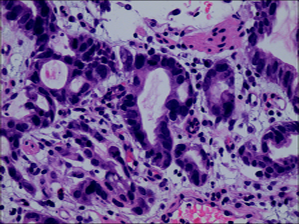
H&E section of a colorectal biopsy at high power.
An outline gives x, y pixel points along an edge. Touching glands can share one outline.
Impression: adenocarcinoma.
Tumor:
0,0 0,15 15,20 34,42 29,64 22,74 28,98 25,107 29,112 20,119 0,113 0,134 10,144 8,154 0,159 6,162 9,174 20,187 34,195 34,187 15,166 16,159 22,154 20,138 24,132 46,127 52,122 55,100 64,106 81,101 114,71 114,53 108,44 88,33 69,39 73,55 55,54 48,41 59,28 49,0 34,0 35,15 20,0
23,223 65,223 55,216 49,216 35,212 27,213
70,122 65,128 64,137 73,137 81,150 90,159 91,163 102,167 106,172 102,188 97,183 86,178 76,185 72,192 72,196 80,204 90,205 91,201 98,197 112,205 129,207 137,214 147,212 152,201 151,193 146,186 137,185 132,181 131,178 133,171 131,167 123,161 118,148 115,146 107,146 110,156 119,162 123,172 130,180 131,183 129,185 109,166 108,162 104,161 94,151 92,144 79,132 84,131 102,141 105,139 81,119 76,119
121,46 123,67 133,76 133,83 112,86 102,102 122,116 124,128 141,145 151,164 166,168 171,147 168,120 192,113 190,106 196,92 188,73 173,58 160,53 132,54
178,144 175,147 176,163 180,167 178,175 186,176 198,186 204,184 207,176 208,154 200,144
221,59 206,73 203,90 208,108 226,121 234,108 234,84 229,61
298,121 271,123 269,130 262,137 261,149 259,151 255,149 255,146 250,141 243,143 232,156 238,156 246,164 259,167 260,170 256,175 261,179 280,177 286,173 298,173 298,156 290,155 283,158 272,159 268,155 270,151 268,148 269,143 277,147 287,146 290,143 290,136 292,134 298,134
254,0 257,10 254,16 255,21 247,30 249,42 246,50 249,68 254,76 262,76 266,81 276,83 286,93 294,111 298,114 298,72 293,66 264,52 256,45 265,34 270,33 271,21 275,17 279,0